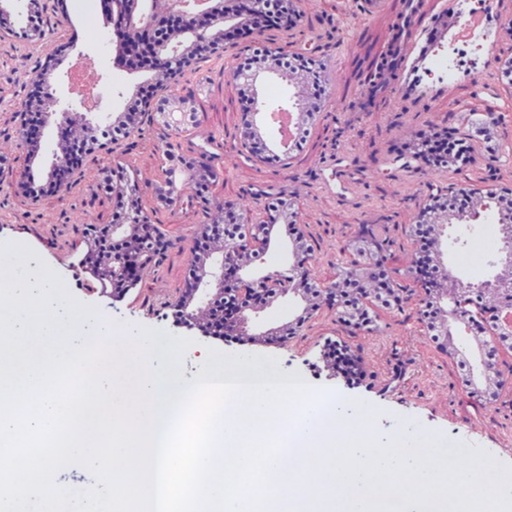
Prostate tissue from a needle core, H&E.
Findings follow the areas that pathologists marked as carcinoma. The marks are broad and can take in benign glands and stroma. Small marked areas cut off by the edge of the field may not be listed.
Adenocarcinoma of the prostate, Gleason pattern 4 in about 60% and pattern 3 in about 15% of the tissue.